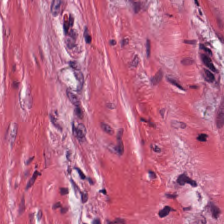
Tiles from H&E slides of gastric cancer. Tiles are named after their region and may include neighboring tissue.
Tissue class: smooth muscle.
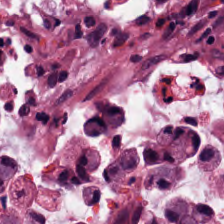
Tissue class: tumor epithelium.
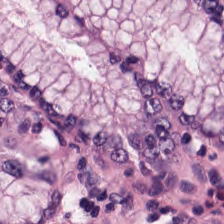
Tissue class: normal gastric mucosa.
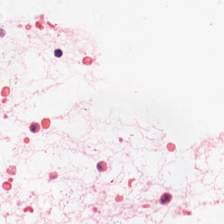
Tissue class: mucin.